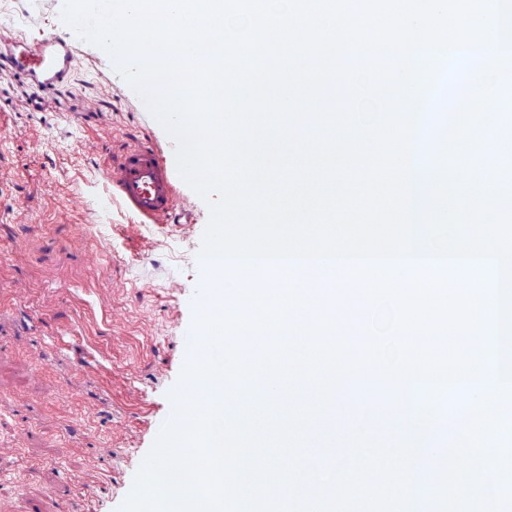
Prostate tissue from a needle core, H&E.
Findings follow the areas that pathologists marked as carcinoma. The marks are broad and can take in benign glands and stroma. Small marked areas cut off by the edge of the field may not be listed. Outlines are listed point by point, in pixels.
Benign prostatic tissue; no carcinoma.